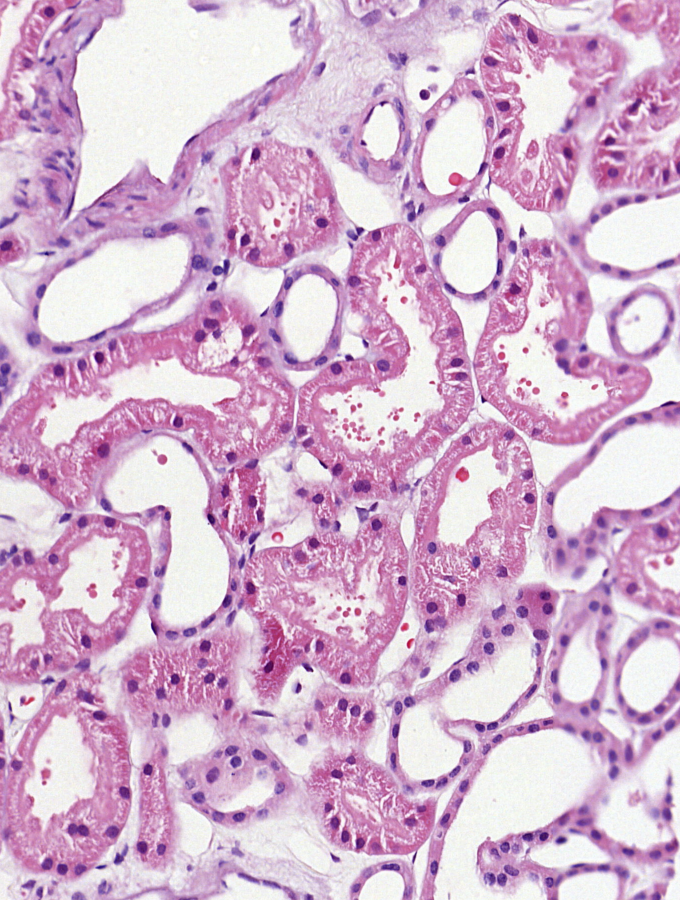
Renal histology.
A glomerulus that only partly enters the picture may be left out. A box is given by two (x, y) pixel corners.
No whole glomerulus in this field.